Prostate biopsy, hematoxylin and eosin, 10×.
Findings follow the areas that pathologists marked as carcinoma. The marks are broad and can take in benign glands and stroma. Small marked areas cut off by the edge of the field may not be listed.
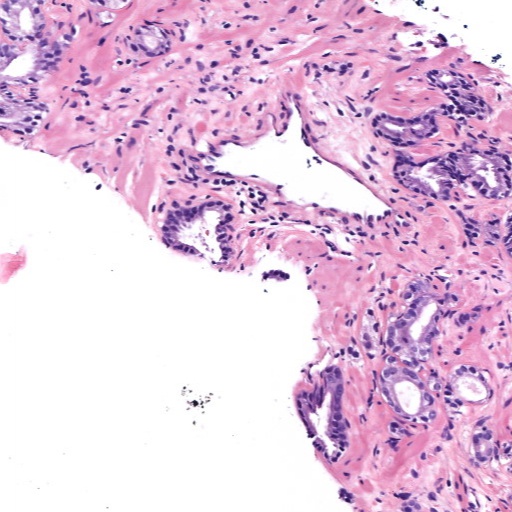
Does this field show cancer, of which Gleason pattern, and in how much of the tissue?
Yes: adenocarcinoma of the prostate, Gleason pattern 3.
Pattern 3 in about 15% of the tissue.